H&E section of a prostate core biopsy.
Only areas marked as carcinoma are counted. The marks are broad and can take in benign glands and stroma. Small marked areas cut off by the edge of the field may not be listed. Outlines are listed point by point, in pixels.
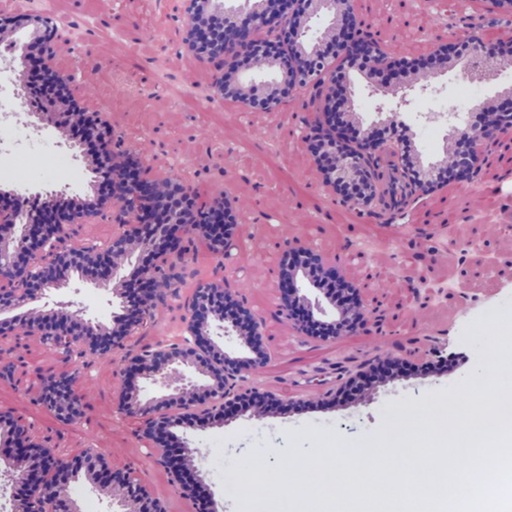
No carcinoma. Benign prostate.